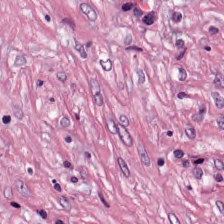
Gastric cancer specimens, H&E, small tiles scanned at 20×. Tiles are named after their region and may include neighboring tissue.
Region of stroma.
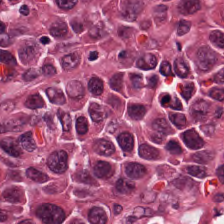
Region of tumor epithelium.
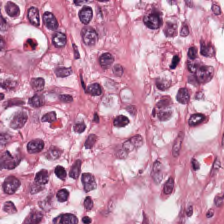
Region of tumor epithelium.
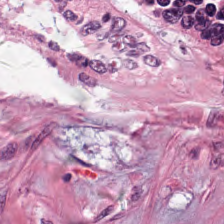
Region of stroma.